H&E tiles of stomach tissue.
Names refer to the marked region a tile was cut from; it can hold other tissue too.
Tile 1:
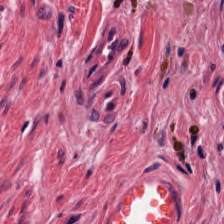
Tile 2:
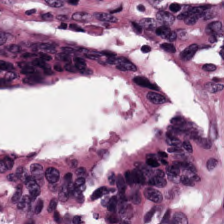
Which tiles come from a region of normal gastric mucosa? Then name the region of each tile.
None of them.
Tile 1: smooth muscle.
Tile 2: tumor epithelium.